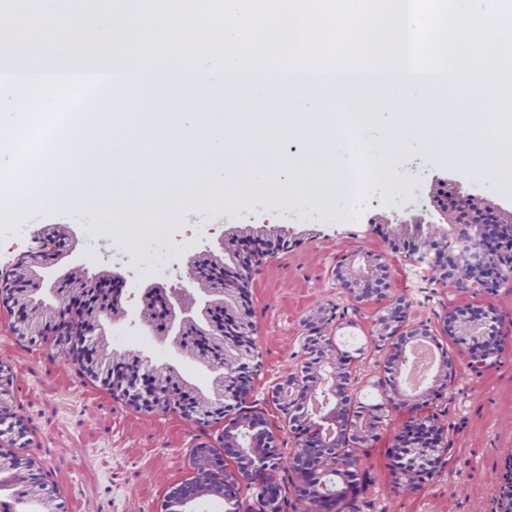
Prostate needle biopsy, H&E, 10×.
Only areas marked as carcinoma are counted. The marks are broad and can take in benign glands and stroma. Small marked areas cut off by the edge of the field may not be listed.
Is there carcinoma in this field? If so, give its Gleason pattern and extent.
Yes: adenocarcinoma of the prostate, Gleason pattern 3.
Pattern 3 in about 35% of the tissue.